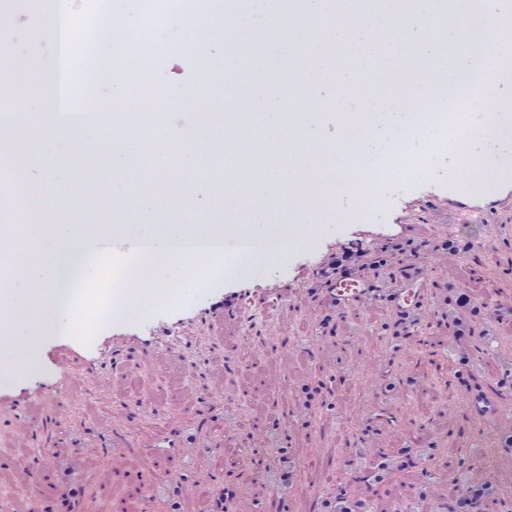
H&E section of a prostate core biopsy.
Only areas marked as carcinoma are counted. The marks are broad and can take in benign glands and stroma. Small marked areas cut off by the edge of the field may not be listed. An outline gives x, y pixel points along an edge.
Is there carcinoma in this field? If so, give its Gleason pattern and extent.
Yes: adenocarcinoma of the prostate, Gleason pattern 5.
Pattern 5 in about 70% of the tissue.
Pattern 5:
511,246 501,264 488,220 428,247 375,235 318,260 297,296 329,363 277,404 267,447 225,380 214,318 159,333 150,353 186,409 147,442 63,433 58,485 34,511 79,511 111,457 165,511 511,511